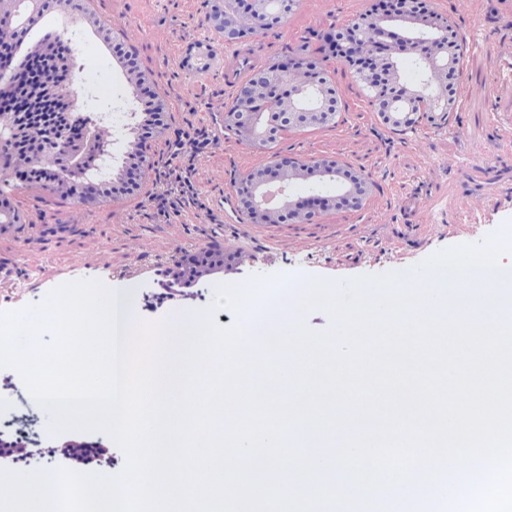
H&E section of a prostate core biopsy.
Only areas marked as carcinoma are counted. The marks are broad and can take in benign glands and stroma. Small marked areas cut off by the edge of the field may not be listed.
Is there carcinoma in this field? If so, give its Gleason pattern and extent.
Yes: adenocarcinoma of the prostate, Gleason pattern 4.
Pattern 4 in about 60% of the tissue.
No cribriform glands.